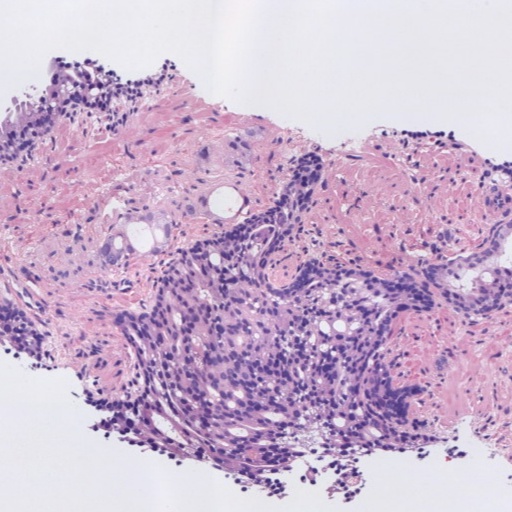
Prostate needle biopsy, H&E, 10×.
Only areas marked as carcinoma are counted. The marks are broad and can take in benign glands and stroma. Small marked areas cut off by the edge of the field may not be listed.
Adenocarcinoma of the prostate, Gleason pattern 4 in about 45% of the tissue.
There is a cribriform component.